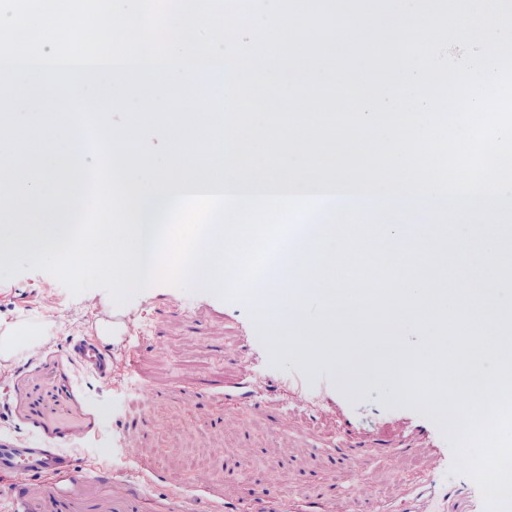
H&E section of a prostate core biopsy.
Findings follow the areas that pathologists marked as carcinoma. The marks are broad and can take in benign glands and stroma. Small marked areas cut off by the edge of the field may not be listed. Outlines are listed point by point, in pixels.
Benign prostatic tissue; no carcinoma.